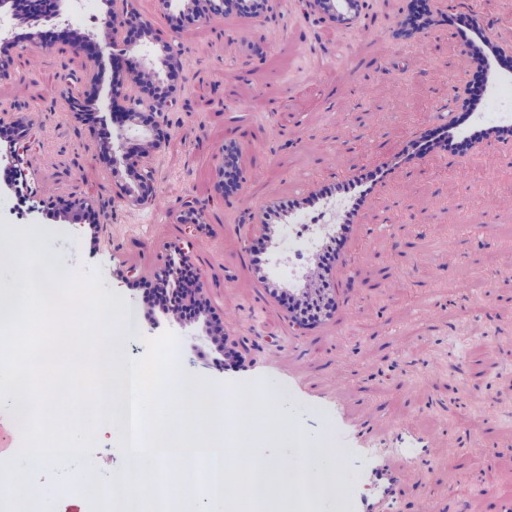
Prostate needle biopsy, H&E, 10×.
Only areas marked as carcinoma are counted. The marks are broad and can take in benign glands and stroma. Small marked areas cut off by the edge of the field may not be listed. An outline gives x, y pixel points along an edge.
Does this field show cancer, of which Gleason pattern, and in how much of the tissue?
No carcinoma. Benign prostate.